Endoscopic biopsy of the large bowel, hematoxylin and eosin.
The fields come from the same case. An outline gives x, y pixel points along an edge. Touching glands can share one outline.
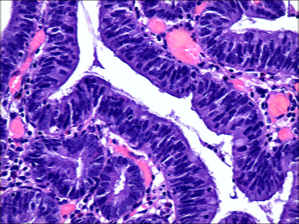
Glands in the picture above:
14,0 9,22 0,33 0,98 28,42 42,28 46,44 25,93 29,119 47,131 68,130 87,118 101,120 162,171 174,202 173,223 209,223 218,206 215,184 174,122 150,113 129,94 93,75 82,77 67,95 49,97 78,62 78,0
0,117 0,167 2,167 5,161 7,126 5,120 2,117
143,173 127,156 105,160 95,135 38,140 24,153 38,187 0,194 0,223 59,223 58,198 88,193 105,216 118,216 140,203
101,0 103,43 160,91 177,97 191,93 191,108 208,128 233,137 233,181 250,200 269,198 281,187 286,173 293,173 291,193 278,223 298,223 298,138 267,151 257,103 231,83 184,64 157,44 133,14 134,0
127,223 167,223 167,220 158,215 143,215 129,220
141,0 142,10 147,17 155,14 171,20 185,16 195,5 195,0
209,1 197,21 195,34 213,60 240,70 298,78 298,33 248,29 238,34 230,29 243,13 264,18 282,15 282,0
218,223 259,223 256,218 246,212 232,211 228,216 221,219
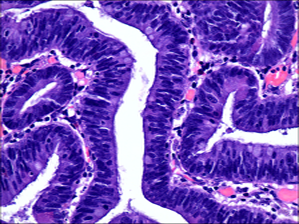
Glands in the picture above:
0,10 12,7 33,6 48,0 0,0
0,17 0,57 20,60 58,49 92,71 79,106 94,177 81,196 71,223 94,223 119,199 112,122 135,60 122,42 96,31 92,23 73,8 44,10 19,22 6,15
65,124 37,127 18,142 0,146 0,205 13,203 14,196 36,178 55,153 59,165 32,206 32,214 38,223 65,223 64,211 84,171 77,135
69,71 61,65 37,70 13,92 8,92 2,115 5,125 21,128 46,114 63,110 73,91
99,0 107,13 138,28 158,50 154,83 141,113 146,198 189,223 298,223 246,205 221,204 206,191 178,188 168,163 187,68 187,29 209,52 243,64 272,64 291,49 298,0
109,222 109,223 158,223 150,219 146,215 134,211 125,212 119,216 114,217
207,74 182,129 179,154 184,168 198,178 298,183 297,146 219,140 209,152 197,152 218,128 231,91 235,92 233,120 237,128 267,132 298,126 298,95 261,99 256,78 250,70 239,66 225,66
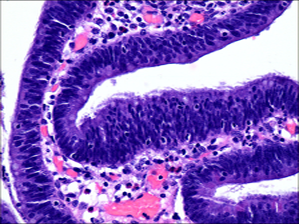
Glands in the picture above:
46,0 19,84 9,140 18,211 26,223 79,223 61,201 63,195 41,160 39,110 56,58 73,30 90,15 95,0
291,0 252,0 203,25 178,32 131,33 89,49 60,83 54,110 56,143 65,156 82,164 124,164 147,148 168,151 182,140 206,141 276,114 298,120 298,82 268,73 230,90 171,89 159,96 110,98 94,118 75,125 77,111 106,78 146,66 192,62 267,29
298,141 269,142 203,158 182,176 185,212 194,223 298,223 298,192 252,194 237,203 213,196 218,187 298,172
This is high-grade dysplasia (intraepithelial neoplasia).